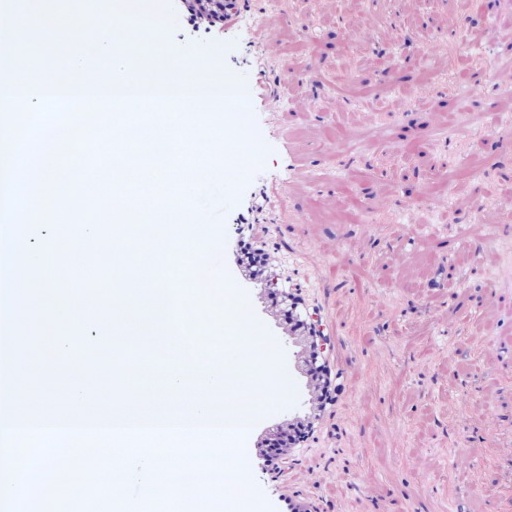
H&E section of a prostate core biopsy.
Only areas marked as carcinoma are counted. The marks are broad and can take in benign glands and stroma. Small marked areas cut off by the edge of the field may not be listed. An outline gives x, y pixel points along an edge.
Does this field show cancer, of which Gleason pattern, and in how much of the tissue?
Benign prostatic tissue; no carcinoma.